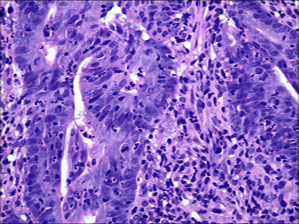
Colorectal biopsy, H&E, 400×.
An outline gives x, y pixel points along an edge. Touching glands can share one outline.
Tumor:
19,0 25,204 0,222 127,223 147,137 178,81 161,38 186,0
234,0 233,78 226,83 237,139 258,139 290,164 298,181 298,29 280,24 259,0
This is adenocarcinoma.